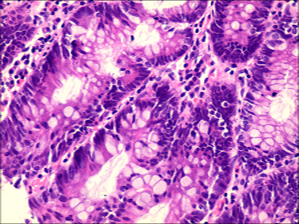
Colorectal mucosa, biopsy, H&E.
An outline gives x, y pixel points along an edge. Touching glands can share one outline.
This is low-grade intraepithelial neoplasia.
Epithelium:
(206, 1) (121, 0) (113, 7) (85, 6) (66, 20) (59, 41) (0, 122) (3, 173) (24, 178) (56, 160) (96, 116) (114, 109) (151, 64) (182, 54)
(234, 85) (213, 86) (207, 103) (149, 81) (113, 129) (98, 131) (58, 166) (60, 199) (75, 209) (72, 223) (199, 223) (234, 166) (226, 153) (234, 146)
(217, 0) (211, 35) (214, 53) (224, 53) (233, 62) (244, 60) (262, 40) (270, 0)
(298, 172) (256, 180) (254, 189) (226, 210) (217, 223) (298, 223)
(287, 23) (274, 26) (273, 37) (247, 80) (245, 99) (250, 115) (242, 117) (244, 126) (239, 136) (242, 173) (246, 176) (298, 147) (298, 29) (293, 34)